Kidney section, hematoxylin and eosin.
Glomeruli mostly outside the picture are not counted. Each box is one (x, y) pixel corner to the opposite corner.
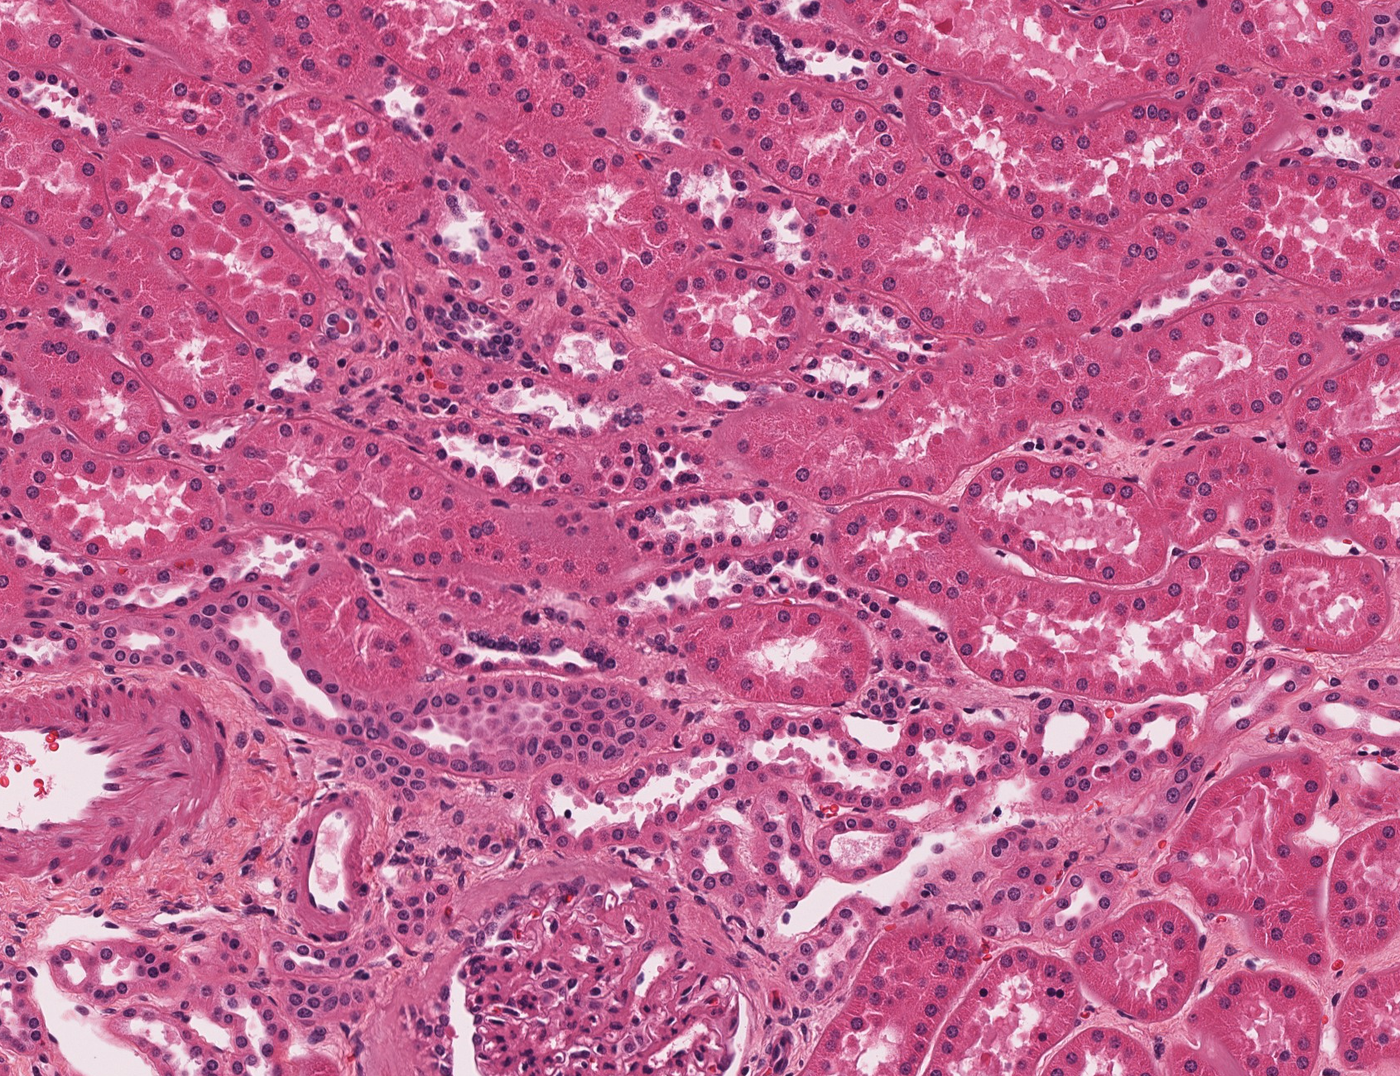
One non-sclerosed glomerulus.
Non-sclerosed:
- (429, 869) to (759, 1075) (cut by the edge)